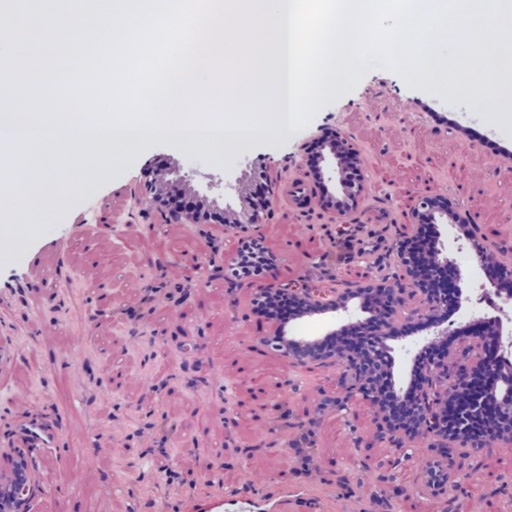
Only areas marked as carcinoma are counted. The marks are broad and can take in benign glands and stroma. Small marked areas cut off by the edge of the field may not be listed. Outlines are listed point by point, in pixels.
H&E section of a prostate core biopsy.
No carcinoma. Benign prostate.